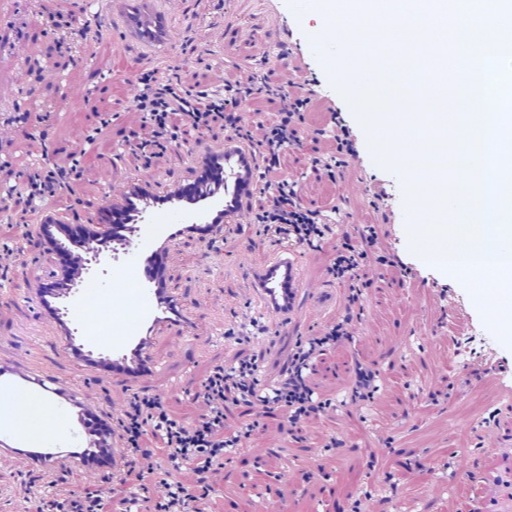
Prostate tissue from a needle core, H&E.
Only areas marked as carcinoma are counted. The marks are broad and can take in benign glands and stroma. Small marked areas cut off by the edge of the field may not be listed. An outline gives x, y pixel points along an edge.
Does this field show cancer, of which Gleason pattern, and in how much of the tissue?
Benign prostatic tissue; no carcinoma.